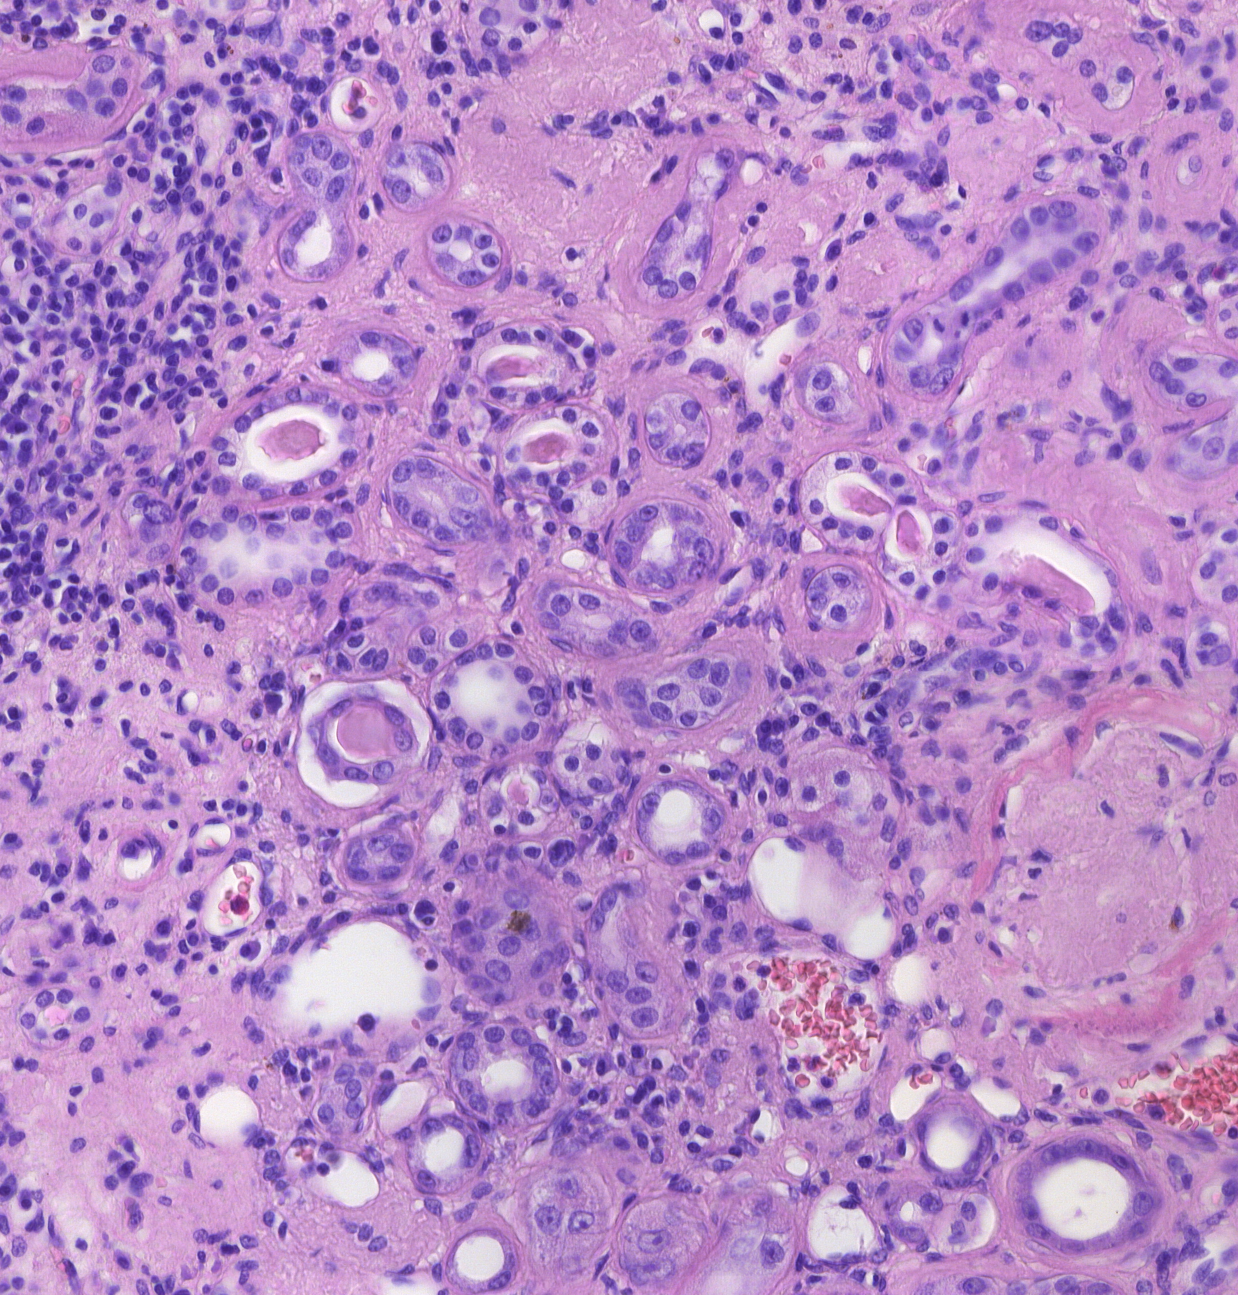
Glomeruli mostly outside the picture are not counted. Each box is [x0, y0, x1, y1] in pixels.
Kidney section, hematoxylin and eosin.
Sclerosed glomerulus: [962, 699, 1237, 1024] (cut by the edge)
One sclerosed glomerulus.